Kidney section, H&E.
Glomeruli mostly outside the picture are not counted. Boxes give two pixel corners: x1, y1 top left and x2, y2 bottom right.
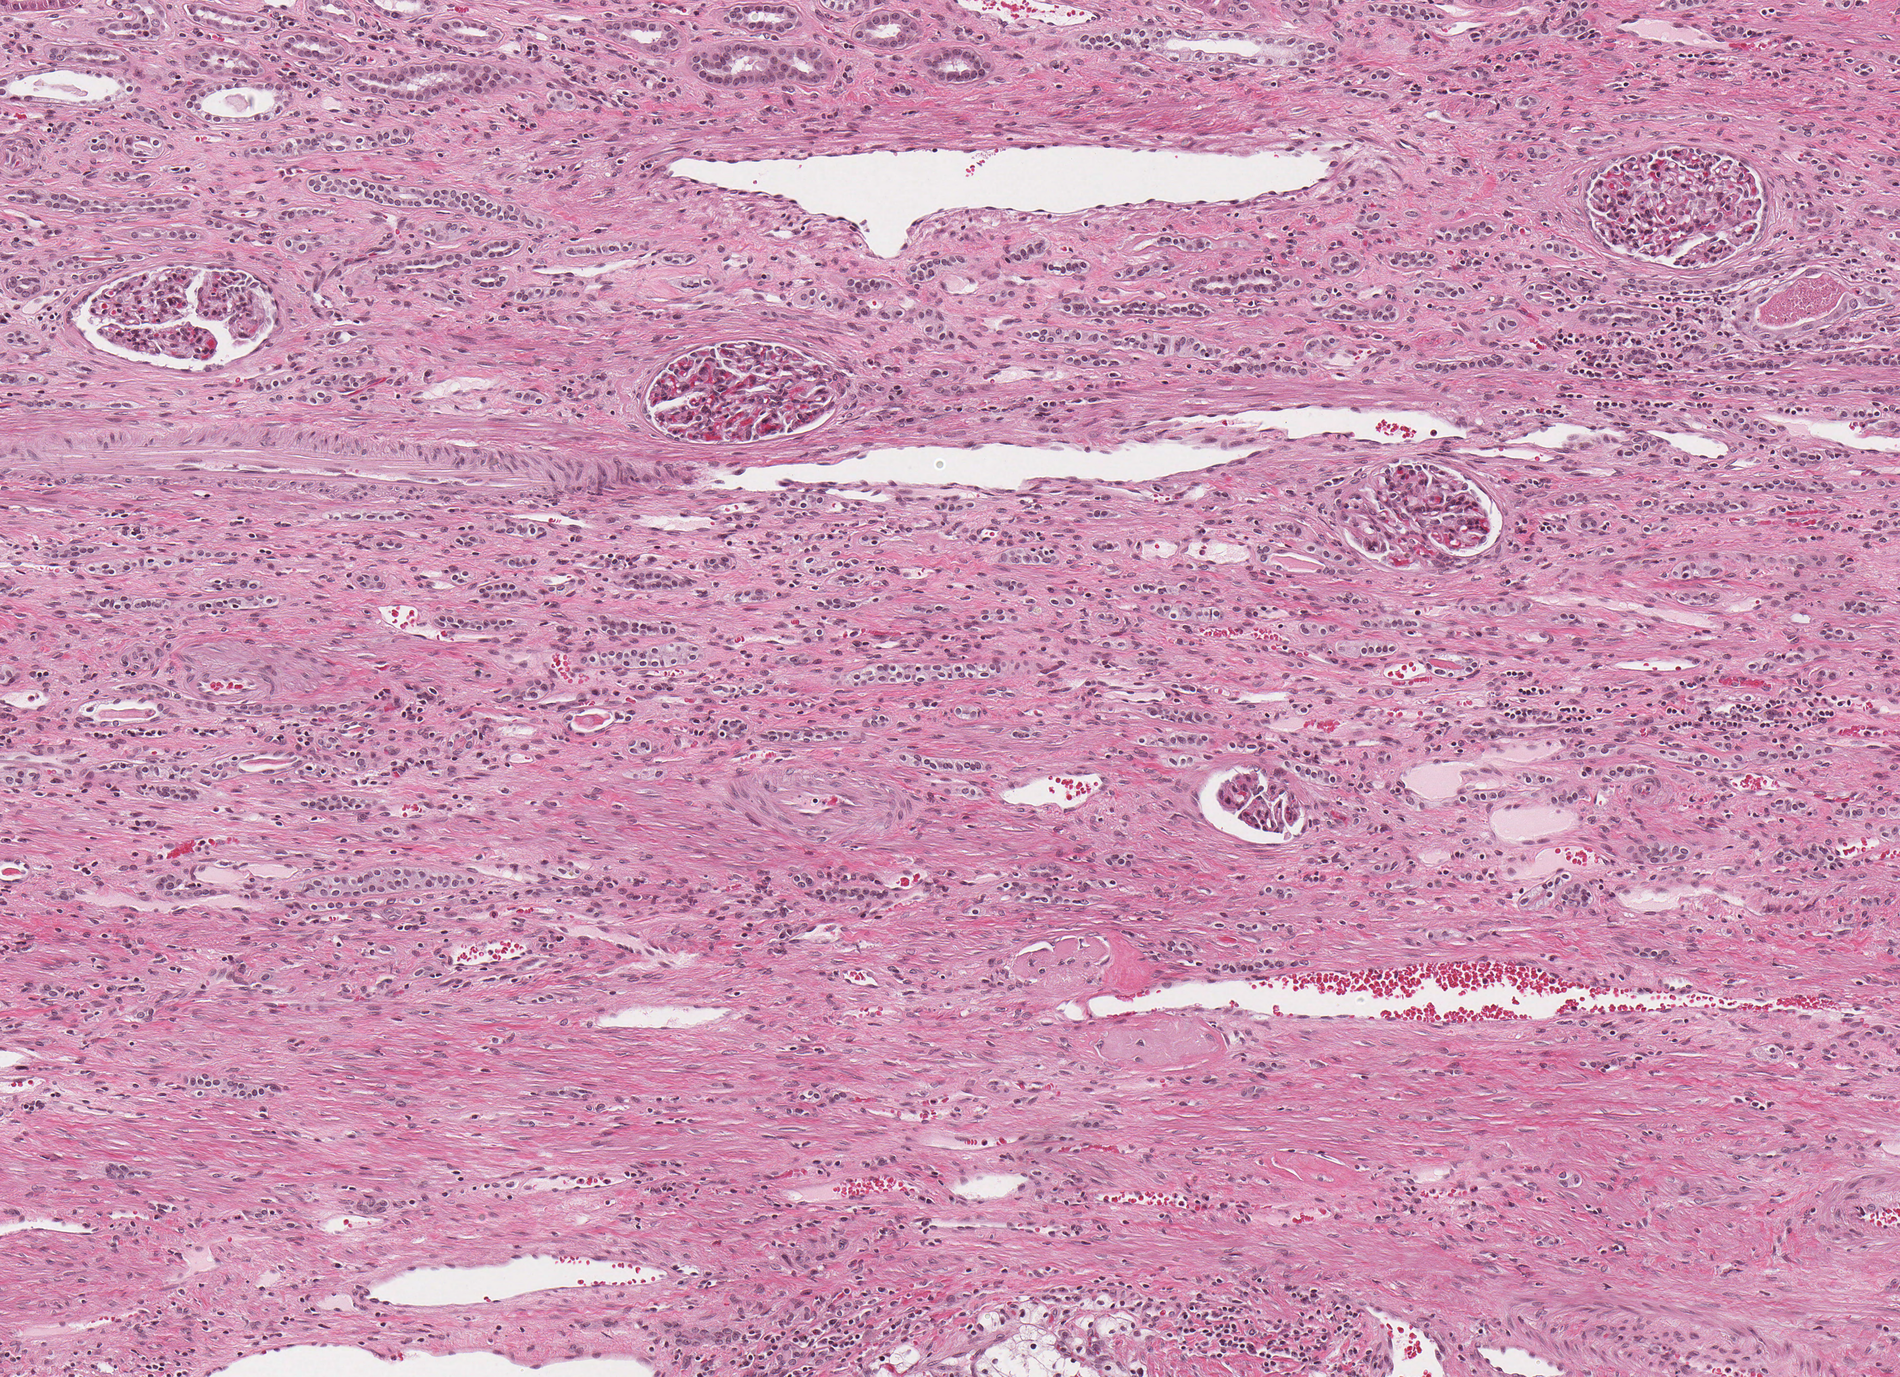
Normal glomerulus: x1=56 y1=253 x2=286 y2=385
Normal glomerulus: x1=638 y1=334 x2=844 y2=451
Normal glomerulus: x1=1192 y1=758 x2=1317 y2=849
Normal glomerulus: x1=1341 y1=451 x2=1508 y2=580
Normal glomerulus: x1=1584 y1=141 x2=1778 y2=273
5 glomeruli, none sclerosed.